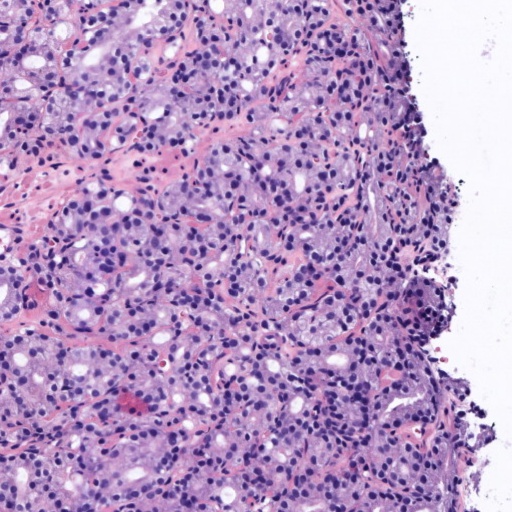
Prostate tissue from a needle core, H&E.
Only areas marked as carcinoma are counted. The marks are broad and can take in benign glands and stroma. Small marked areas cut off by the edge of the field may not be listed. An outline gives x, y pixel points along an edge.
Adenocarcinoma, Gleason pattern 4 in nearly all of the tissue.
Pattern 4:
0,0 0,511 454,511 427,350 445,229 381,0